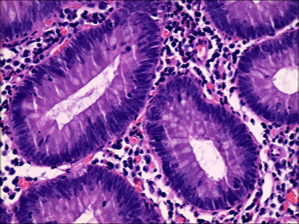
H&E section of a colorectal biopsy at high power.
This is low-grade intraepithelial neoplasia.